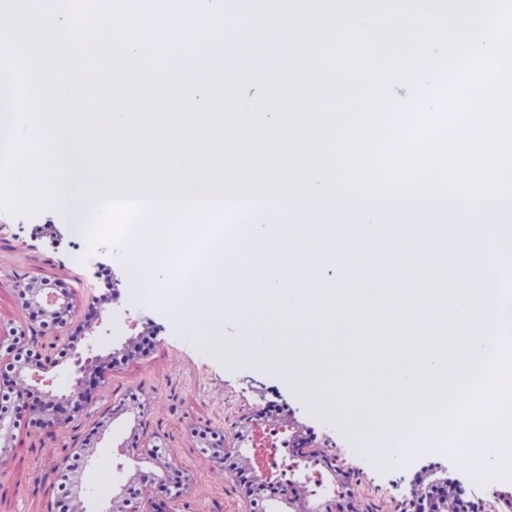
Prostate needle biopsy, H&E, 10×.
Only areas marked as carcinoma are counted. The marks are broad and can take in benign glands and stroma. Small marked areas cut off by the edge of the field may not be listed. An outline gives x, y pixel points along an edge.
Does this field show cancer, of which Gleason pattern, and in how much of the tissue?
Yes: adenocarcinoma, Gleason pattern 3.
Pattern 3 in about 60% of the tissue.
Pattern 3:
138,313 125,307 121,311 123,339 107,351 96,351 95,337 112,332 105,326 107,308 123,302 108,294 90,295 62,348 43,359 40,350 44,339 60,333 74,319 75,298 67,279 49,270 27,267 18,275 21,316 12,318 0,337 0,350 5,352 0,359 0,471 25,432 59,430 113,386 95,396 111,375 134,369 121,381 135,379 153,365 162,343 158,348
148,390 140,386 108,405 90,425 73,459 51,486 47,511 89,511 84,500 84,478 99,445 112,435 112,425 115,422 126,422 127,433 114,441 113,470 117,474 117,490 107,499 102,511 140,511 152,493 160,503 175,500 183,481 184,462 164,446 158,436 148,431 152,425 147,420 150,406
185,427 200,467 218,469 225,488 245,511 268,511 269,504 279,504 281,511 350,510 345,464 316,446 313,432 297,423 286,406 250,409 238,418 228,443 208,418
411,511 482,511 468,506 462,499 456,484 447,480 428,481 414,500